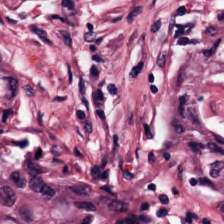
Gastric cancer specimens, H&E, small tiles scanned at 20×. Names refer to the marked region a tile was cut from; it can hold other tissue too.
Tissue class: stroma.